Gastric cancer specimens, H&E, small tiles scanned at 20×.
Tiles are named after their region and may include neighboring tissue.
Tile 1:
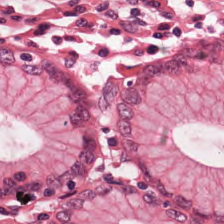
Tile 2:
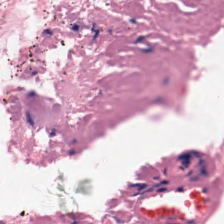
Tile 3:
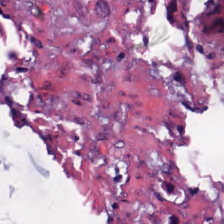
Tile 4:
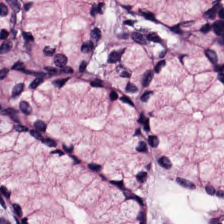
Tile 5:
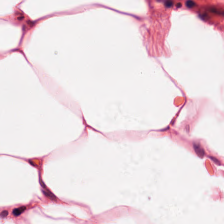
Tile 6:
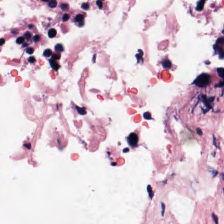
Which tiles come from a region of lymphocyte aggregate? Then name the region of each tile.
None of them.
Tile 1: normal mucosa.
Tile 2: debris.
Tile 3: debris.
Tile 4: normal mucosa.
Tile 5: adipose tissue.
Tile 6: debris.